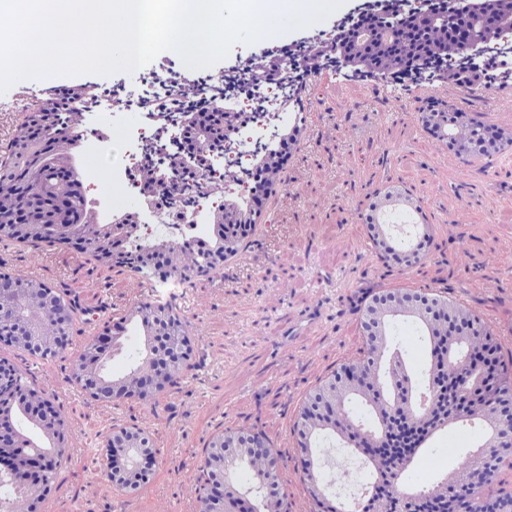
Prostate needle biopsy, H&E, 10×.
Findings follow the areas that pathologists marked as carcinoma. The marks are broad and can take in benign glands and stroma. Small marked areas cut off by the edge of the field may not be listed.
Prostatic adenocarcinoma, Gleason pattern 4 in about 70% of the tissue.